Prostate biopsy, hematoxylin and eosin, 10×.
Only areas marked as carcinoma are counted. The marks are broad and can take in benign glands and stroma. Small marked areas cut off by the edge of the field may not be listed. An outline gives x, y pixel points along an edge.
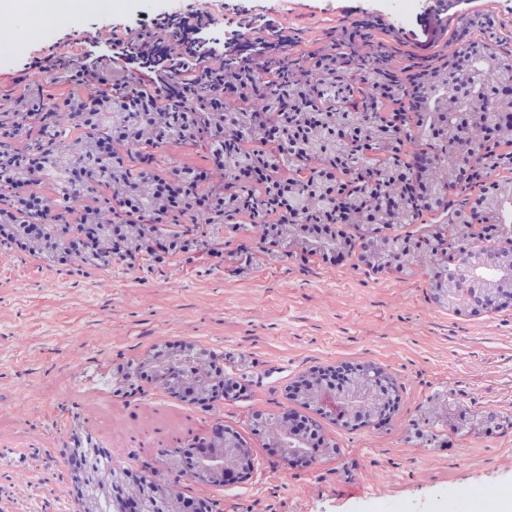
Adenocarcinoma, Gleason pattern 4 in about 75% of the tissue.
Pattern 4:
(511, 0) (452, 1) (427, 36) (334, 20) (0, 72) (0, 275) (161, 288) (59, 404) (47, 511) (346, 495) (511, 440) (507, 409) (318, 357) (208, 362) (161, 338) (205, 282) (307, 282) (511, 334)